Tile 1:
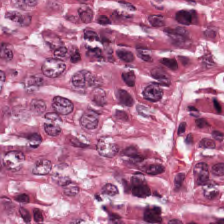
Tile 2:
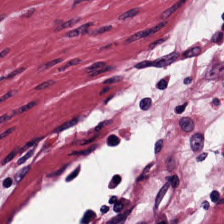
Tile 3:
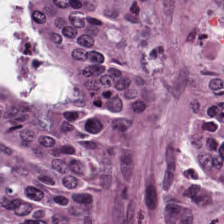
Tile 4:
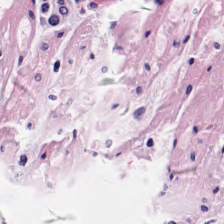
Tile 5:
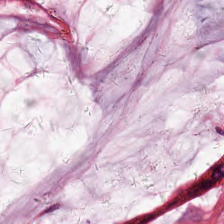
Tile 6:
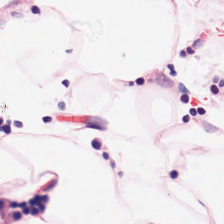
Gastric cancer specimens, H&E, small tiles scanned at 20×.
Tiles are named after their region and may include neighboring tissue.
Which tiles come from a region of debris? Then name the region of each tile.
None of them.
Tile 1: tumor epithelium.
Tile 2: muscle.
Tile 3: tumor epithelium.
Tile 4: muscle.
Tile 5: mucus.
Tile 6: adipose tissue.